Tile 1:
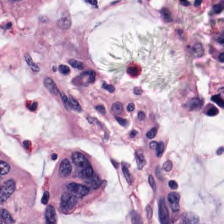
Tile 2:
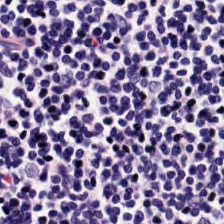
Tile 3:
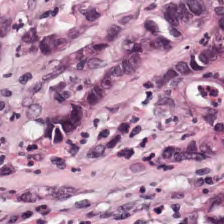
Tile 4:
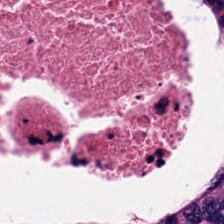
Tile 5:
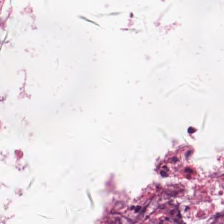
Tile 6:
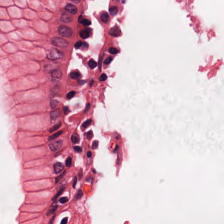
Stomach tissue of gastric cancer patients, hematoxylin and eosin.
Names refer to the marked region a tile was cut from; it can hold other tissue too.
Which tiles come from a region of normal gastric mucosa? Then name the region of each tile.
Tile 6.
Tile 1: tumor epithelium.
Tile 2: lymphocyte aggregate.
Tile 3: tumor epithelium.
Tile 4: debris.
Tile 5: mucin.
Tile 6: normal gastric mucosa.